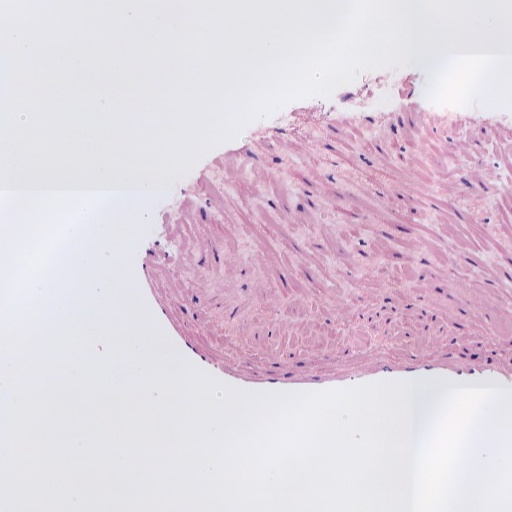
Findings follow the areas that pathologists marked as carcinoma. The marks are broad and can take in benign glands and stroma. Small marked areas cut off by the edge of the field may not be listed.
H&E section of a prostate core biopsy.
Benign prostatic tissue; no carcinoma.